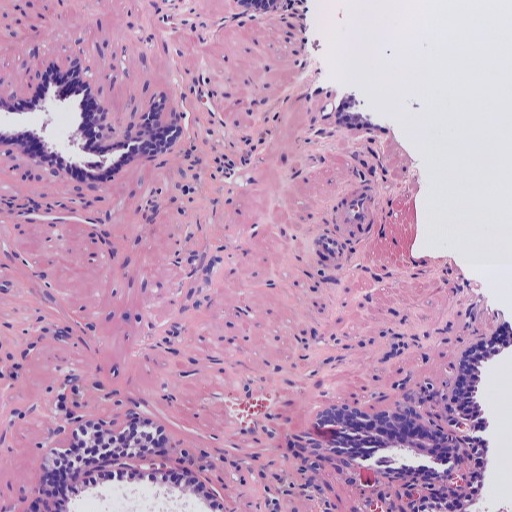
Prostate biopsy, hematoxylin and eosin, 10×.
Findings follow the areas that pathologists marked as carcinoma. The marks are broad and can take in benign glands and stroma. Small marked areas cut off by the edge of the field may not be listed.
Benign prostatic tissue; no carcinoma.